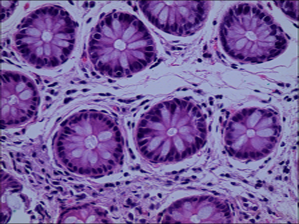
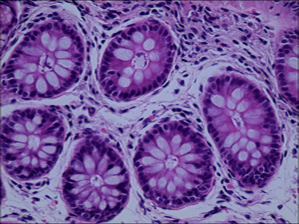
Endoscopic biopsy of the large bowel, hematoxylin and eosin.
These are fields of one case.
Findings: bland colorectal crypts without dysplasia.